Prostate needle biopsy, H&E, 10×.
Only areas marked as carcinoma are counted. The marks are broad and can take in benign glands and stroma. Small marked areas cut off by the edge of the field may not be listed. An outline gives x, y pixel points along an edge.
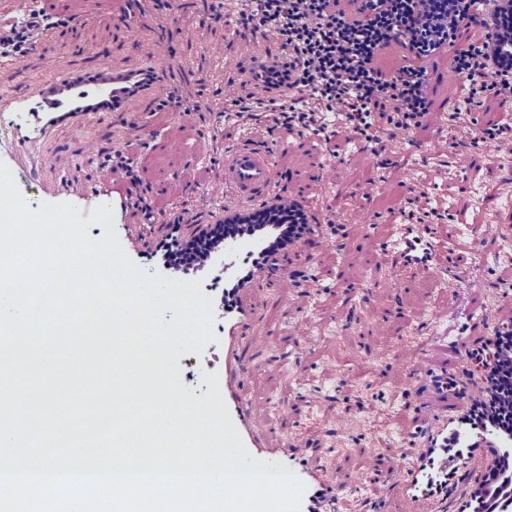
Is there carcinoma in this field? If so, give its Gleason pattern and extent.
No carcinoma. Benign prostate.